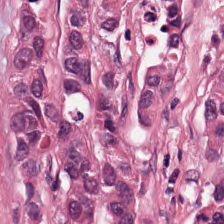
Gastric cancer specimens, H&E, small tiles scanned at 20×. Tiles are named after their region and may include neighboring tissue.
Tissue type: tumor epithelium.
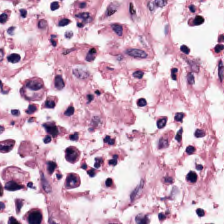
Tissue type: debris.
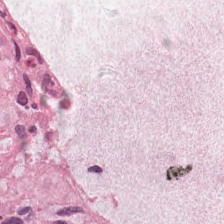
Tissue type: mucin.
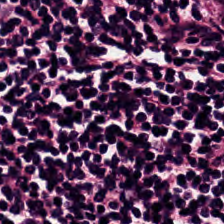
Tissue type: lymphocyte aggregate.